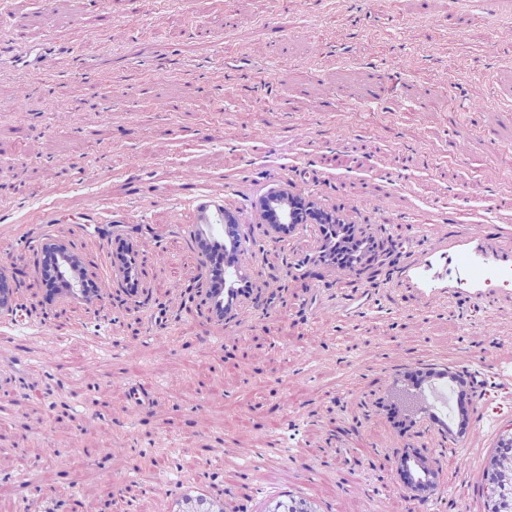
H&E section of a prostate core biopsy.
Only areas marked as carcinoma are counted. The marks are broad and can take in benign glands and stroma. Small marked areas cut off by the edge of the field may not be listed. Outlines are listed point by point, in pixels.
Benign prostatic tissue; no carcinoma.